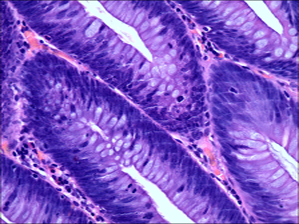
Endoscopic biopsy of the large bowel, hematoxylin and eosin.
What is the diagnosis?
Low-grade dysplasia (intraepithelial neoplasia).